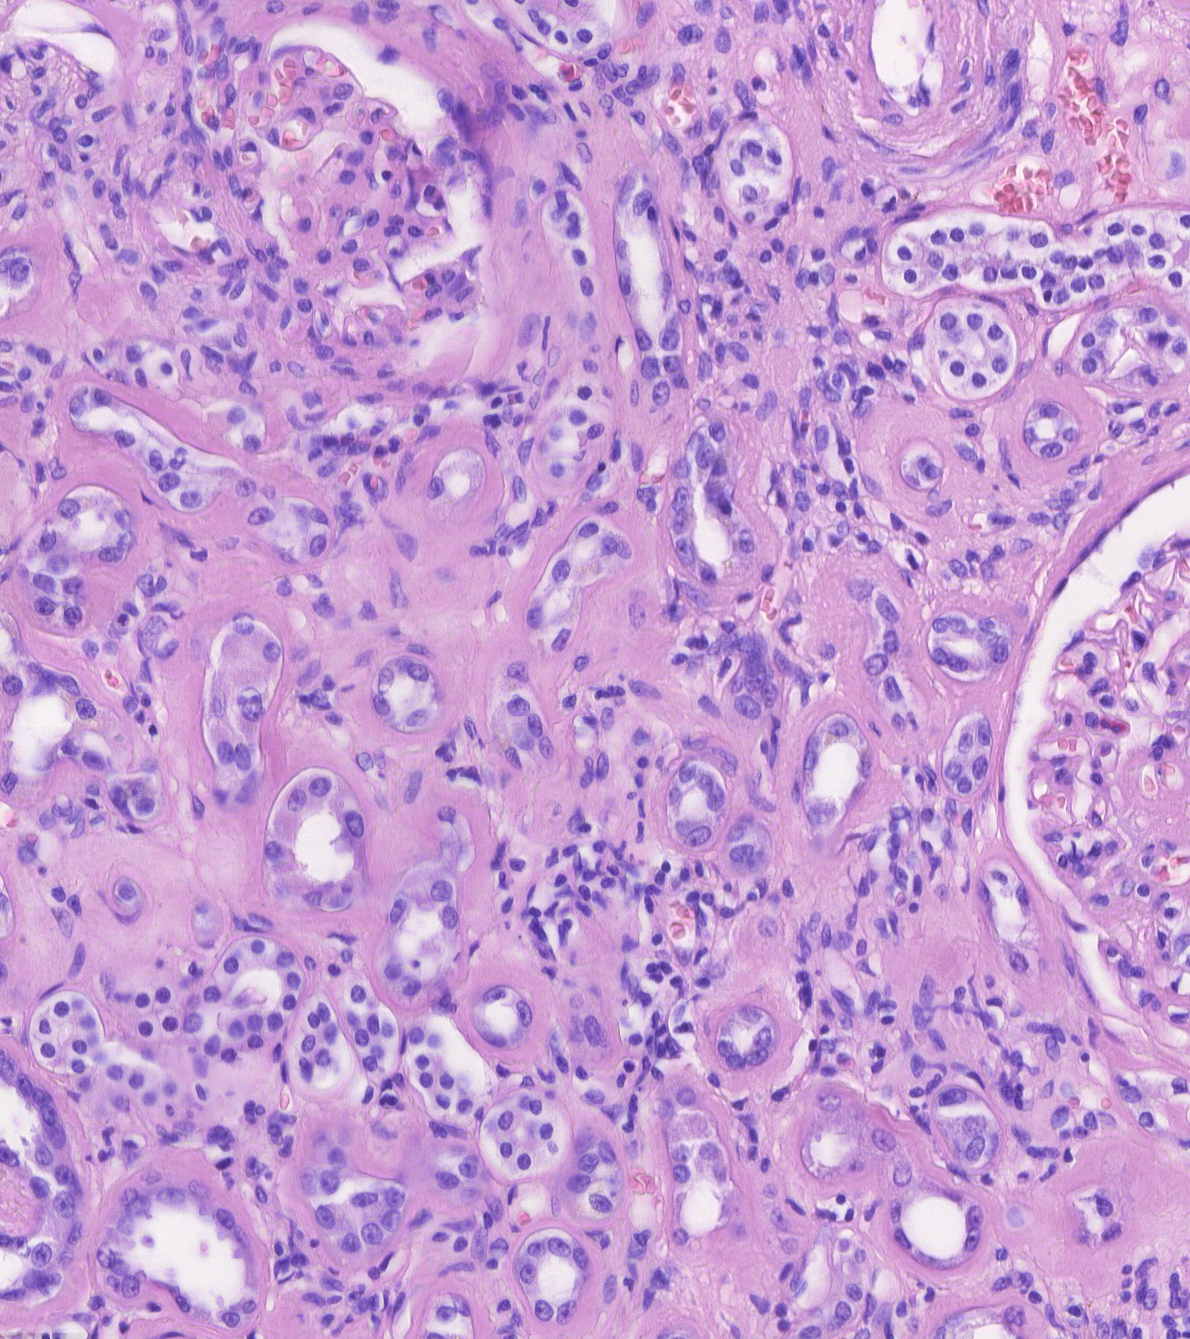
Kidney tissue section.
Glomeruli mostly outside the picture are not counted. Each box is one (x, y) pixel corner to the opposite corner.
One non-sclerosed glomerulus.
Non-sclerosed:
- (982, 452) to (1189, 1066) (cut by the edge)